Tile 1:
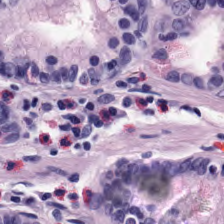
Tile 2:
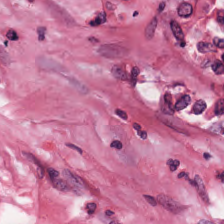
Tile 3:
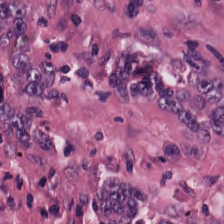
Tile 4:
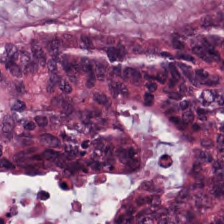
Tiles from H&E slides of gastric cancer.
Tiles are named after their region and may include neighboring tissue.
Tile 1: normal mucosa.
Tile 2: stroma.
Tile 3: tumor epithelium.
Tile 4: tumor epithelium.